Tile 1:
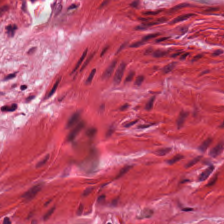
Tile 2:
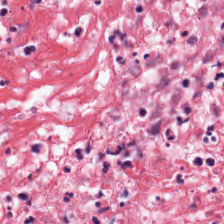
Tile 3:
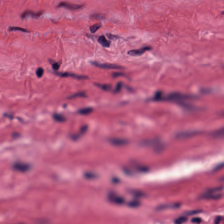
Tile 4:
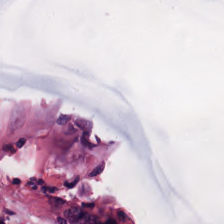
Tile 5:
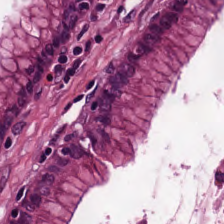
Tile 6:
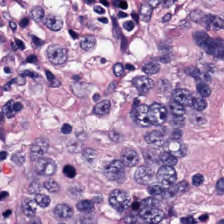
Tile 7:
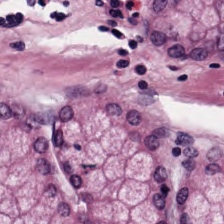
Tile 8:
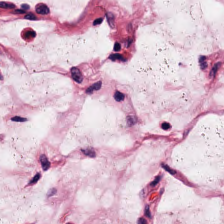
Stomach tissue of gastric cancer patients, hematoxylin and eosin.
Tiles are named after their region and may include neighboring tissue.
Tile 1: smooth muscle.
Tile 2: debris.
Tile 3: smooth muscle.
Tile 4: mucin.
Tile 5: normal gastric mucosa.
Tile 6: tumor epithelium.
Tile 7: normal gastric mucosa.
Tile 8: mucin.